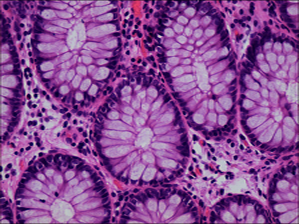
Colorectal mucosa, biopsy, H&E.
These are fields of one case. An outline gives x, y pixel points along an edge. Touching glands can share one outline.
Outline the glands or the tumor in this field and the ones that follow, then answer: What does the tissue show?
Crypts in the picture above:
0,14 0,138 5,139 19,119 24,93 20,62 8,32 9,25
23,173 13,201 14,223 109,222 109,194 97,171 84,160 43,155
39,0 31,34 39,80 64,101 89,100 112,75 120,56 116,0
208,0 167,0 161,9 155,47 174,99 156,80 131,71 96,113 93,149 126,183 182,176 188,145 180,122 210,130 229,123 235,113 236,55 221,15
119,223 199,223 190,195 169,188 147,188 142,194 127,200
210,215 211,223 271,223 267,212 254,197 233,194 214,205
265,27 251,34 246,50 241,126 255,147 275,154 298,148 298,40 276,36
298,164 282,168 269,182 267,197 276,223 298,223
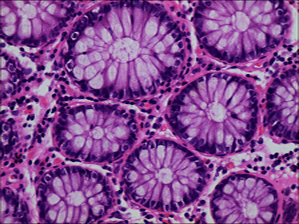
Crypts in the picture above:
0,38 10,44 28,46 52,42 72,15 74,0 0,0
104,177 79,166 44,173 36,195 40,216 45,223 93,223 111,203
59,115 56,129 59,147 72,158 84,161 114,160 120,157 135,139 133,120 123,111 110,105 91,102 72,107
86,12 60,53 80,90 126,99 151,94 177,76 184,34 161,5 111,0
127,158 125,182 133,199 144,206 173,210 197,199 204,185 206,167 173,141 149,140
214,71 186,85 174,98 170,124 185,143 202,152 223,155 249,143 256,128 256,100 249,81
193,20 202,48 236,62 263,55 279,42 287,26 282,0 199,0
212,191 210,210 215,223 273,222 277,198 275,189 266,180 236,174 218,183
273,80 266,93 266,106 273,132 285,139 298,140 298,68
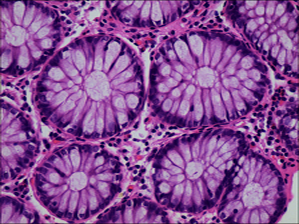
Crypts in the picture above:
0,0 0,72 18,75 37,69 59,40 57,12 34,0
0,99 0,180 19,176 27,161 39,150 39,141 26,116
0,195 0,223 38,223 37,212 30,202 17,197
120,38 88,36 62,48 39,73 36,104 41,114 82,138 103,137 125,126 143,107 142,63
97,146 57,147 44,162 36,179 38,194 58,217 86,218 105,207 119,190 120,164
168,219 153,202 135,198 101,213 93,223 168,223
107,6 127,25 156,27 187,12 199,0 107,0
261,63 221,30 162,40 151,50 150,105 162,121 179,127 227,123 262,97 267,86
152,159 156,198 180,212 216,204 223,223 274,223 285,210 278,170 249,148 240,131 172,136
226,0 226,19 243,28 246,36 286,75 298,77 298,11 289,1
Bland colorectal crypts without dysplasia.